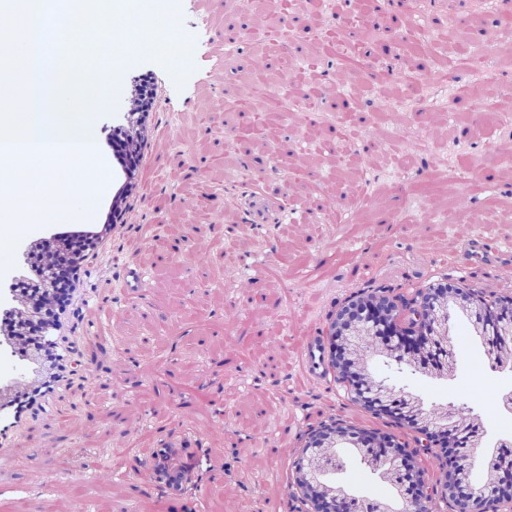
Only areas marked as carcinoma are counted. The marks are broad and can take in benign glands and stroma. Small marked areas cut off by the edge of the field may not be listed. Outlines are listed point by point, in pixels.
Prostate needle biopsy, H&E, 10×.
Benign prostatic tissue; no carcinoma.